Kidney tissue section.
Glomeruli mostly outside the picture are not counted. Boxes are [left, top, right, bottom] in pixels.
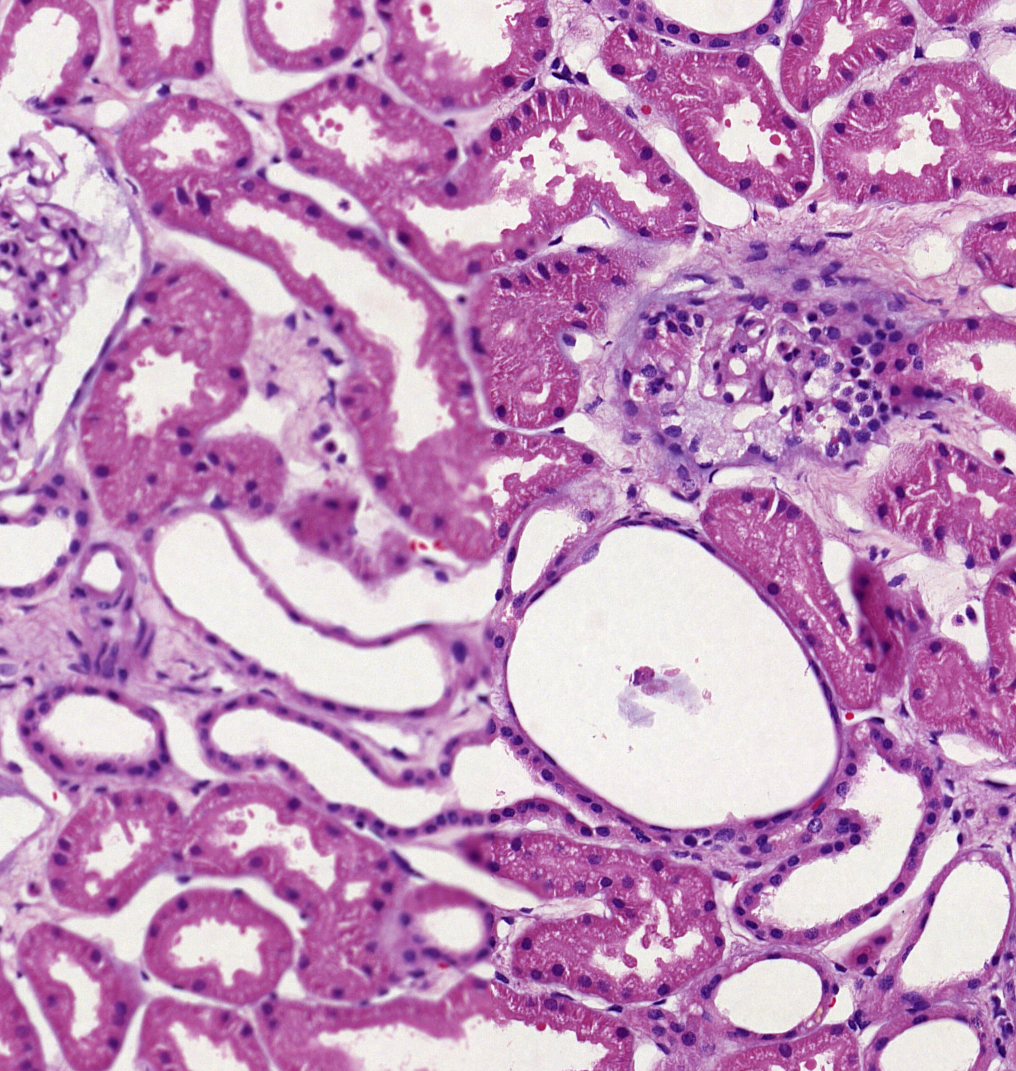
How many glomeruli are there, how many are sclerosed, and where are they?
2 glomeruli, none sclerosed.
Normal:
- [0, 80, 166, 502] (cut by the edge)
- [599, 203, 949, 523]